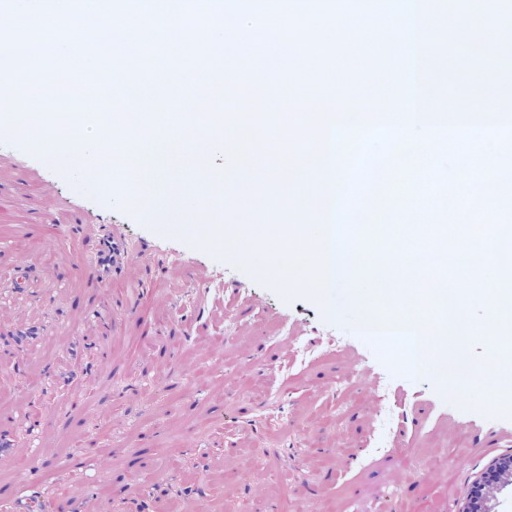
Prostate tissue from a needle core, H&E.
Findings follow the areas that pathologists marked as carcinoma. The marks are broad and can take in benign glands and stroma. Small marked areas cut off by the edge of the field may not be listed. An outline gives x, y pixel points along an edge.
No carcinoma. Benign prostate.